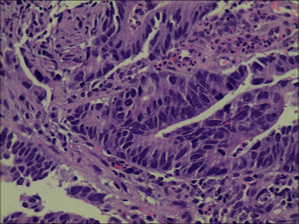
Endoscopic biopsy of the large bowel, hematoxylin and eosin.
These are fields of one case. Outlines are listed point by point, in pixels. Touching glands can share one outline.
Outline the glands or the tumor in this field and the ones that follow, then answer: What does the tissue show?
Tumor epithelium in the picture above:
0,126 0,179 20,184 27,176 34,179 44,177 49,172 49,165 43,157 36,153 35,148 18,142 14,134 7,134 7,129
99,223 93,219 87,219 61,211 49,213 44,216 30,217 23,213 15,212 0,221 0,223
298,55 258,57 229,75 152,73 118,101 78,107 68,119 116,158 165,173 298,171
75,79 98,78 141,51 153,59 175,47 218,0 112,0 110,14 95,21
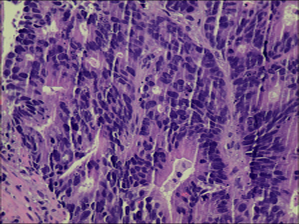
Tumor epithelium in the picture above:
25,0 0,84 69,223 298,223 298,0
Colorectal adenocarcinoma.